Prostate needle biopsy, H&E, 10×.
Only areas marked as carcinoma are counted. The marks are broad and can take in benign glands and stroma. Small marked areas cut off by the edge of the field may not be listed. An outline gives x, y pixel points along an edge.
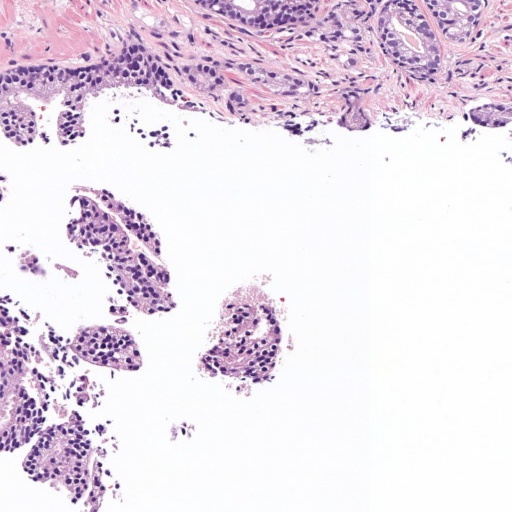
Adenocarcinoma of the prostate, Gleason pattern 3 in about 10% of the tissue.
Pattern 3:
367,22 386,71 410,86 449,75 489,31 484,0 384,0